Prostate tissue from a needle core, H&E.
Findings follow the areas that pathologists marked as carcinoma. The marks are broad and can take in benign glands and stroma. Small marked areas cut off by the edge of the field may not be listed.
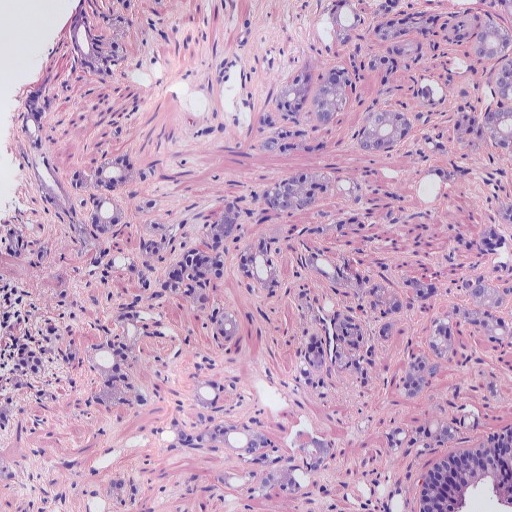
Diagnosis: adenocarcinoma of the prostate
Gleason pattern 3: about 80% of the tissue